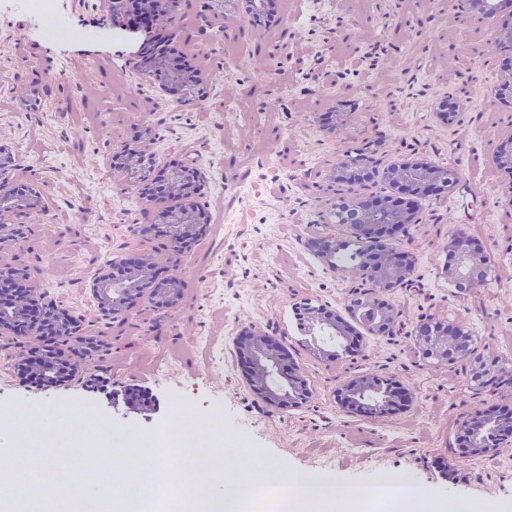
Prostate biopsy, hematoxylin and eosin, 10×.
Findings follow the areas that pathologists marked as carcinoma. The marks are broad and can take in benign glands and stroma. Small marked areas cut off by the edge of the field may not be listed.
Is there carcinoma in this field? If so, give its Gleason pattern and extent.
Yes: prostatic adenocarcinoma, Gleason patterns 3 and 4.
Pattern 3 in about 30% and pattern 4 in about 20% of the tissue.